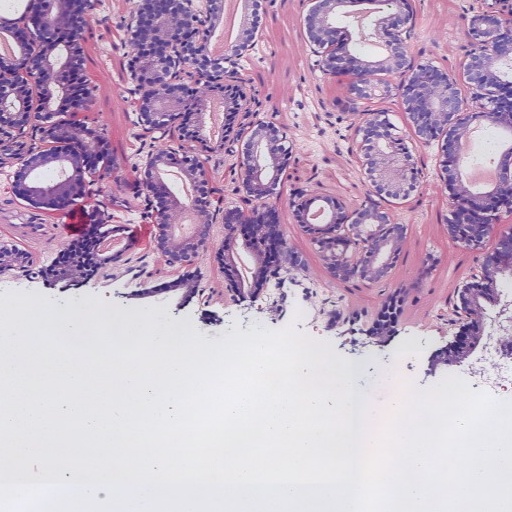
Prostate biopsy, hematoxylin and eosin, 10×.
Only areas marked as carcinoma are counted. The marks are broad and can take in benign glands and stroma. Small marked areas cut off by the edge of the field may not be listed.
Prostatic adenocarcinoma, Gleason pattern 3 in nearly all of the tissue.